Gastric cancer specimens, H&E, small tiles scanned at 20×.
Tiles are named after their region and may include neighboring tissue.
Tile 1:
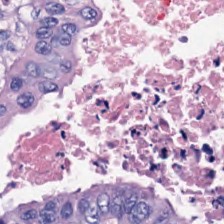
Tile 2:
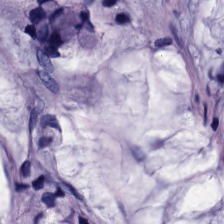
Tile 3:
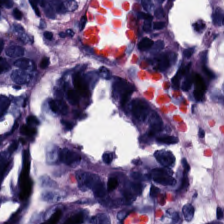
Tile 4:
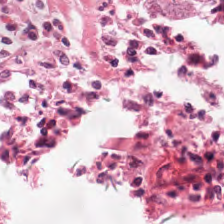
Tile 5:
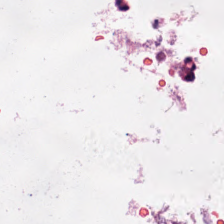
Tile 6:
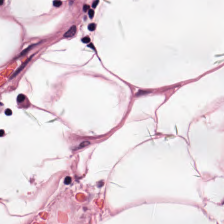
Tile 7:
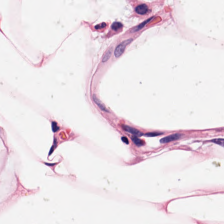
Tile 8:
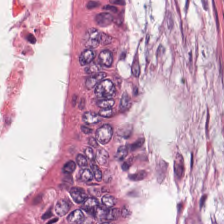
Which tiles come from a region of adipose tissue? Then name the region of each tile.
Tiles 6 and 7.
Tile 1: debris.
Tile 2: mucin.
Tile 3: tumor epithelium.
Tile 4: debris.
Tile 5: mucin.
Tile 6: adipose tissue.
Tile 7: adipose tissue.
Tile 8: tumor epithelium.